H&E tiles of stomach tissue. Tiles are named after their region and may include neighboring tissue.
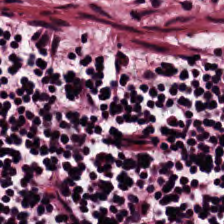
Tissue class: lymphocyte aggregate.
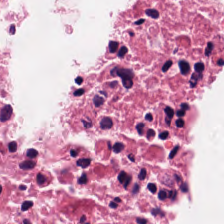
Tissue class: debris.
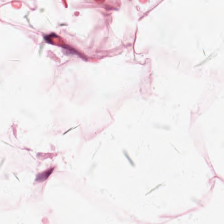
Tissue class: adipose tissue.
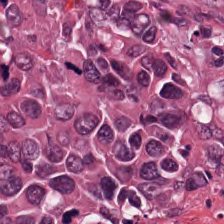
Tissue class: tumor epithelium.